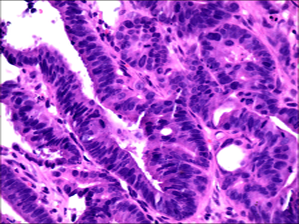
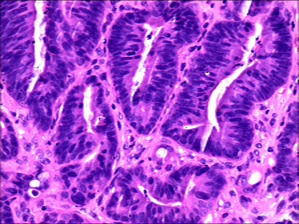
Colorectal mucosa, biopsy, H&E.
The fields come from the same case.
Impression: adenocarcinoma.